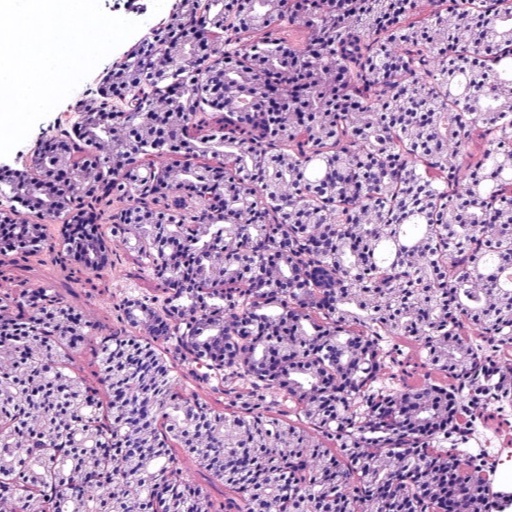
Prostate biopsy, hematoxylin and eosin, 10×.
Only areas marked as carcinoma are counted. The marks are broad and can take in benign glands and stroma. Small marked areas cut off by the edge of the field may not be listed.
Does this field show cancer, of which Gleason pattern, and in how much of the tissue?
Yes: adenocarcinoma of the prostate, Gleason pattern 4.
Pattern 4 in nearly all of the tissue.